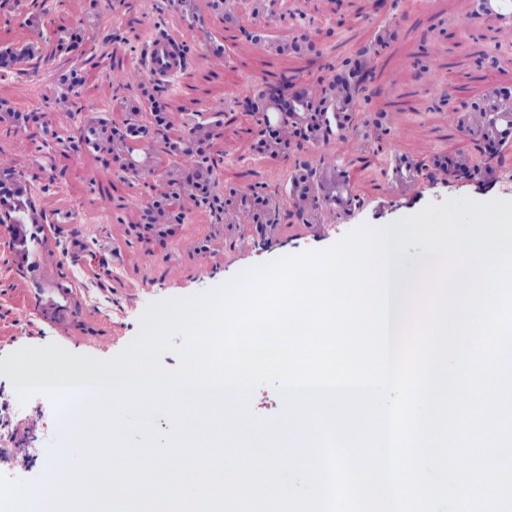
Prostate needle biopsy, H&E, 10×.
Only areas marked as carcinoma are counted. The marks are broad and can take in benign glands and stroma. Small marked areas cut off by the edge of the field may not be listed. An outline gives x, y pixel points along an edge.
Adenocarcinoma of the prostate, Gleason pattern 4 in nearly all of the tissue.
Pattern 4:
(0, 0) (0, 335) (155, 294) (280, 197) (511, 197) (495, 0)